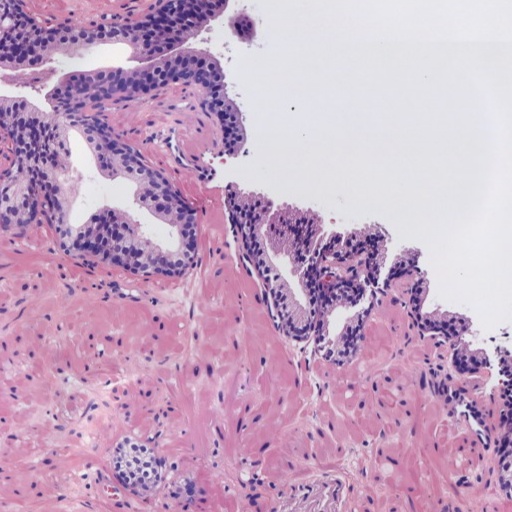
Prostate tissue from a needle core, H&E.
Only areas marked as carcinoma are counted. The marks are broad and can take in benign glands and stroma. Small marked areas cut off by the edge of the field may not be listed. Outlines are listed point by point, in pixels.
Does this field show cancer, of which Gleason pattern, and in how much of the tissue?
Benign prostatic tissue; no carcinoma.